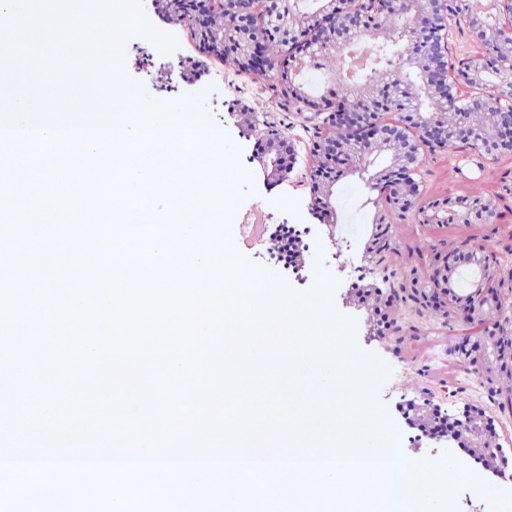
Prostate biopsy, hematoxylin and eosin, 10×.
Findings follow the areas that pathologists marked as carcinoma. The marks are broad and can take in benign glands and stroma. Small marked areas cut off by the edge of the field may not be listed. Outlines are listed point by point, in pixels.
Diagnosis: adenocarcinoma
Gleason pattern 4: under 5% of the tissue
No cribriform glands.
Pattern 4:
509,297 507,301 500,304 482,326 481,354 490,393 511,432 511,297